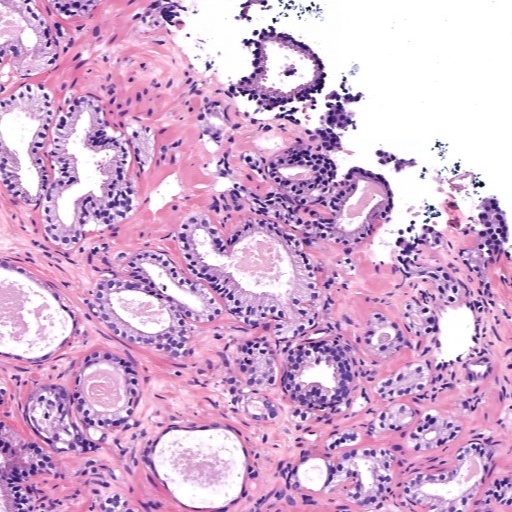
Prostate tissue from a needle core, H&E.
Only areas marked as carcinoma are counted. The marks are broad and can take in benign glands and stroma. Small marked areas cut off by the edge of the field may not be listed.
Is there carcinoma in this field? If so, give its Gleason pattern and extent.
Yes: adenocarcinoma, Gleason pattern 3.
Pattern 3 in about 40% of the tissue.